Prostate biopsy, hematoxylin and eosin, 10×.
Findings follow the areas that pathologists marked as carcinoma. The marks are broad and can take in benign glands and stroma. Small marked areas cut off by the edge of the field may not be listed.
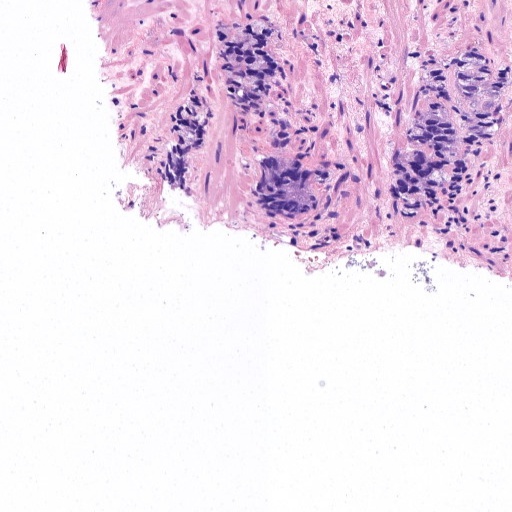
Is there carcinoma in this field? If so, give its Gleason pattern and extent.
Yes: adenocarcinoma of the prostate, Gleason pattern 5.
Pattern 5 in about 25% of the tissue.